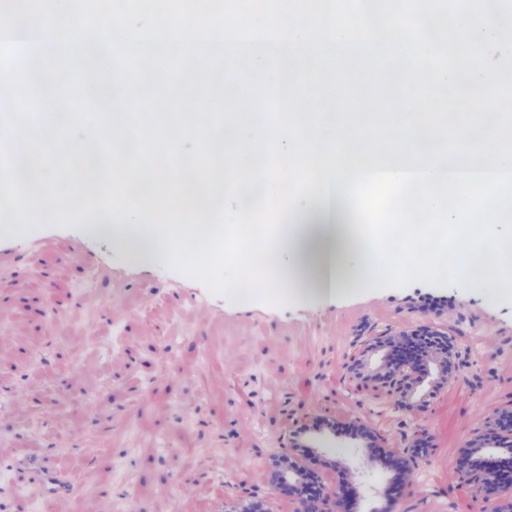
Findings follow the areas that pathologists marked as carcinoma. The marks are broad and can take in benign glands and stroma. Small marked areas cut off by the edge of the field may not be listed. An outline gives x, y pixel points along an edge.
Prostate needle biopsy, H&E, 10×.
Benign prostatic tissue; no carcinoma.